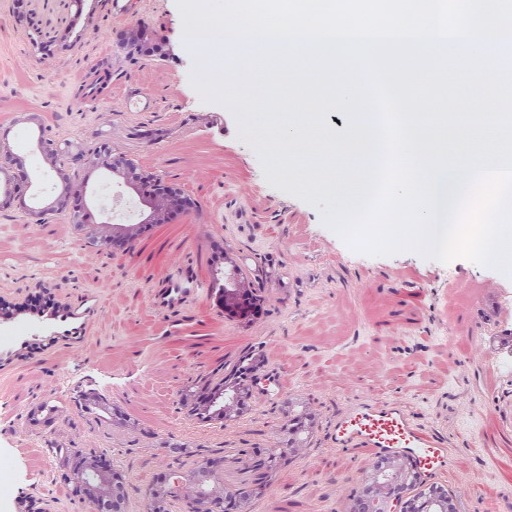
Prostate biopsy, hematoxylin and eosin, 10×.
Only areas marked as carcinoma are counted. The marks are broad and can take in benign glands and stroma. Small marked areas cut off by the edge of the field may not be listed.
Adenocarcinoma, Gleason pattern 4 in about 20% and pattern 3 in about 15% of the tissue.